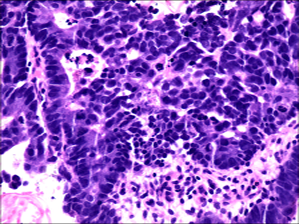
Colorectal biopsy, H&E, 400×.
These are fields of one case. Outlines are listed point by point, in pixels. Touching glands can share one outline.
Tumor in the picture above:
(0, 0) (0, 223) (118, 223) (108, 194) (126, 168) (163, 165) (177, 139) (203, 166) (244, 164) (298, 114) (298, 0)
(298, 145) (293, 148) (289, 159) (279, 166) (280, 173) (276, 179) (278, 195) (267, 207) (262, 203) (254, 204) (237, 223) (298, 223)
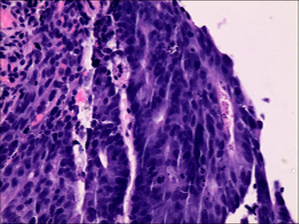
Tumor in the picture above:
(79, 0) (54, 0) (38, 30) (42, 40) (23, 102) (0, 123) (0, 223) (68, 223) (75, 174) (69, 120) (89, 19)
(110, 0) (94, 22) (98, 103) (87, 128) (84, 207) (90, 223) (224, 223) (242, 202) (253, 167) (257, 202) (247, 207) (258, 223) (294, 223) (282, 189) (270, 200) (250, 133) (261, 121) (244, 108) (232, 61) (218, 54) (205, 27) (191, 27) (176, 0) (162, 0) (160, 9) (149, 0)
Diagnosis: adenocarcinoma.